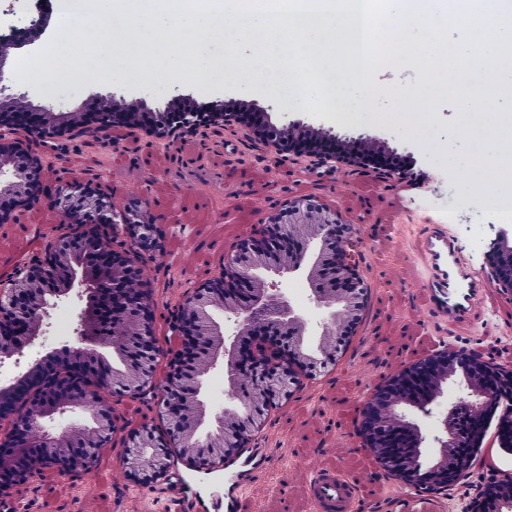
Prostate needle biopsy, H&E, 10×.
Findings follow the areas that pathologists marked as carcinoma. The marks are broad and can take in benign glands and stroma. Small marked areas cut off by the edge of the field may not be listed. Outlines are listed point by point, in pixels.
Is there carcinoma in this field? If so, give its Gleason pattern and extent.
Benign prostatic tissue; no carcinoma.